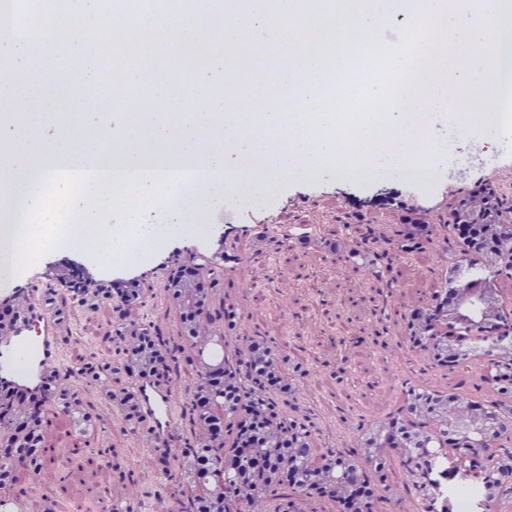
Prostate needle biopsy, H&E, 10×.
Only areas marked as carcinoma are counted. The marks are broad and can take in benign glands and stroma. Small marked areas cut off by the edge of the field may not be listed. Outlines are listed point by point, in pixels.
Adenocarcinoma, Gleason pattern 4 in about 80% of the tissue.
Cribriform pattern: absent.
Pattern 4:
511,511 511,193 479,213 354,209 118,289 0,291 0,333 60,343 56,423 91,446 117,427 171,511 456,511 450,483